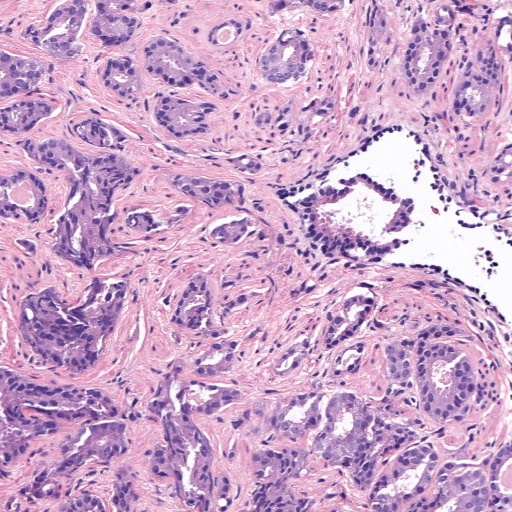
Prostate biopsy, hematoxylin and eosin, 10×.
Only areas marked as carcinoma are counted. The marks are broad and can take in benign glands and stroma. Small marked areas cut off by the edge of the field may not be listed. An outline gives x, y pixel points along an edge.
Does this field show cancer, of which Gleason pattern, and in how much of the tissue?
Yes: prostatic adenocarcinoma, Gleason patterns 3 and 4.
Pattern 3 in about 15% and pattern 4 in about 10% of the tissue.
Pattern 3:
(0, 135) (16, 138) (60, 113) (120, 102) (140, 108) (168, 135) (203, 135) (213, 107) (240, 86) (228, 71) (213, 64) (216, 49) (238, 42) (250, 30) (280, 25) (280, 33) (262, 49) (258, 72) (271, 83) (291, 85) (311, 68) (316, 53) (299, 32) (282, 23) (283, 10) (297, 5) (320, 15) (335, 15) (347, 9) (351, 0) (274, 0) (253, 18) (226, 18) (194, 48) (183, 50) (139, 23) (144, 11) (171, 0) (96, 0) (92, 31) (104, 53) (99, 67) (102, 91) (78, 97) (28, 94) (0, 106)
(0, 0) (0, 12) (6, 7) (30, 20) (20, 38) (48, 64) (67, 66) (89, 50) (90, 40) (84, 32) (92, 13) (92, 0)
(471, 354) (450, 341) (416, 339) (413, 368) (429, 430) (418, 447) (411, 446) (371, 480) (360, 506) (338, 504) (318, 511) (490, 511) (511, 506) (511, 435) (486, 458) (470, 464) (448, 464) (435, 452) (438, 434) (477, 391) (478, 374)
Pattern 4:
(142, 400) (143, 412) (158, 430) (157, 440) (145, 449) (145, 467) (173, 494) (178, 511) (313, 511) (316, 500) (304, 497) (294, 488) (312, 466) (331, 462) (338, 467) (351, 491) (360, 492) (397, 452) (403, 453) (419, 438) (411, 428) (382, 420) (354, 391) (335, 390) (298, 449) (254, 448) (246, 497) (236, 510) (233, 476) (221, 463) (217, 442) (196, 417) (242, 405) (249, 399) (247, 392) (187, 381) (186, 358) (182, 357) (148, 386)